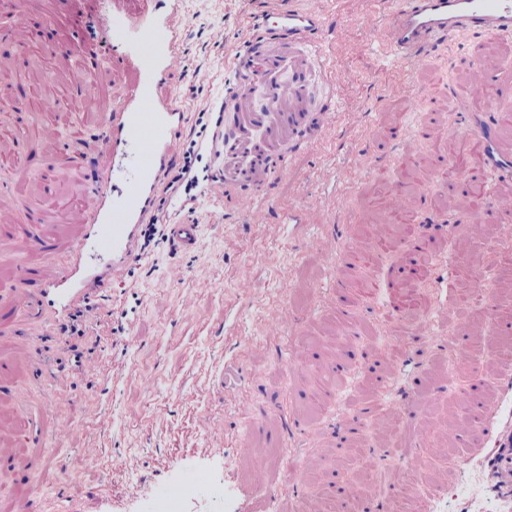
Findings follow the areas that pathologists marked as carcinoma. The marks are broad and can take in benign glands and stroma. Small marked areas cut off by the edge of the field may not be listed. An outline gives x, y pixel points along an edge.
Prostate biopsy, hematoxylin and eosin, 10×.
Benign prostatic tissue; no carcinoma.